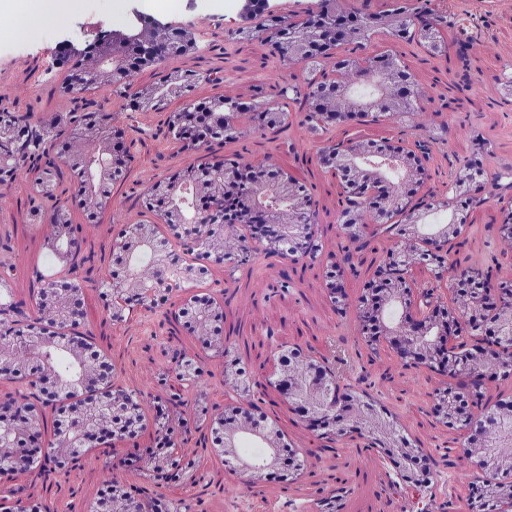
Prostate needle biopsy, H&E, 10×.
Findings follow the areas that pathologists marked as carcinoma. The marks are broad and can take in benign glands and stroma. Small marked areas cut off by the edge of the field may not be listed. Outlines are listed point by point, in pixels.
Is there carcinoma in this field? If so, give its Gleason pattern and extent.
Yes: adenocarcinoma of the prostate, Gleason pattern 4.
Pattern 4 in about 90% of the tissue.
Pattern 4:
448,14 323,3 218,33 285,71 265,91 107,37 52,124 0,102 0,204 33,190 17,228 41,241 0,267 0,511 258,488 262,511 511,511 511,134 474,126 429,182 442,107 416,74 442,69